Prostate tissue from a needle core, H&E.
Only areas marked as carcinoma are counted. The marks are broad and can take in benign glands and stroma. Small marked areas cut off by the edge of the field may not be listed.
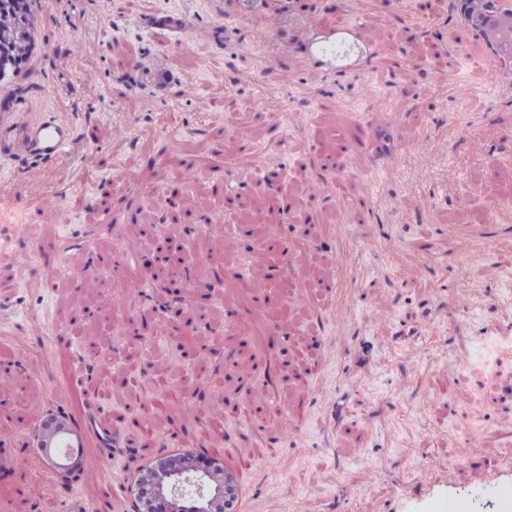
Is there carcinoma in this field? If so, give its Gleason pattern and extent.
Yes: adenocarcinoma of the prostate, Gleason patterns 3 and 4.
Pattern 3 in about 5% and pattern 4 in under 5% of the tissue.